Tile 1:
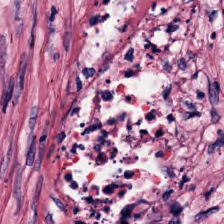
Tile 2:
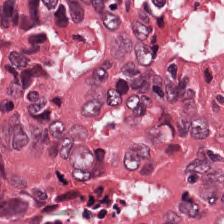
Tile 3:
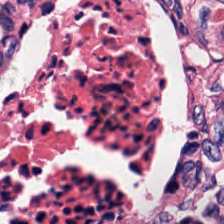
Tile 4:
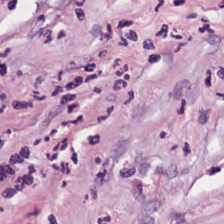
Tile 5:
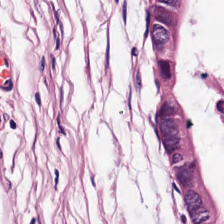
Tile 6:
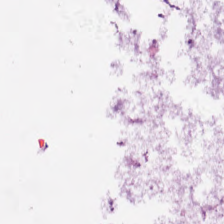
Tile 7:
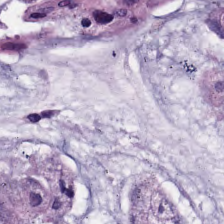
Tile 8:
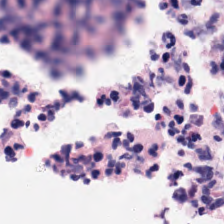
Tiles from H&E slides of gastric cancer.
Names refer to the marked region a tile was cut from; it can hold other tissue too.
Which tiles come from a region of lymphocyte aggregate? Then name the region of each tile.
None of them.
Tile 1: debris.
Tile 2: tumor epithelium.
Tile 3: debris.
Tile 4: stroma.
Tile 5: stroma.
Tile 6: mucus.
Tile 7: mucus.
Tile 8: debris.